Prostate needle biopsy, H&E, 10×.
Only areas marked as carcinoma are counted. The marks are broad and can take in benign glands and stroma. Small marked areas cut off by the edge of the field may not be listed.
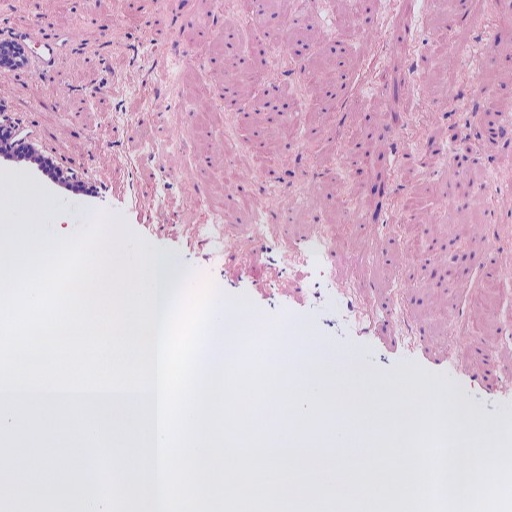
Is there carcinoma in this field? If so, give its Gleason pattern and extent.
Benign prostatic tissue; no carcinoma.